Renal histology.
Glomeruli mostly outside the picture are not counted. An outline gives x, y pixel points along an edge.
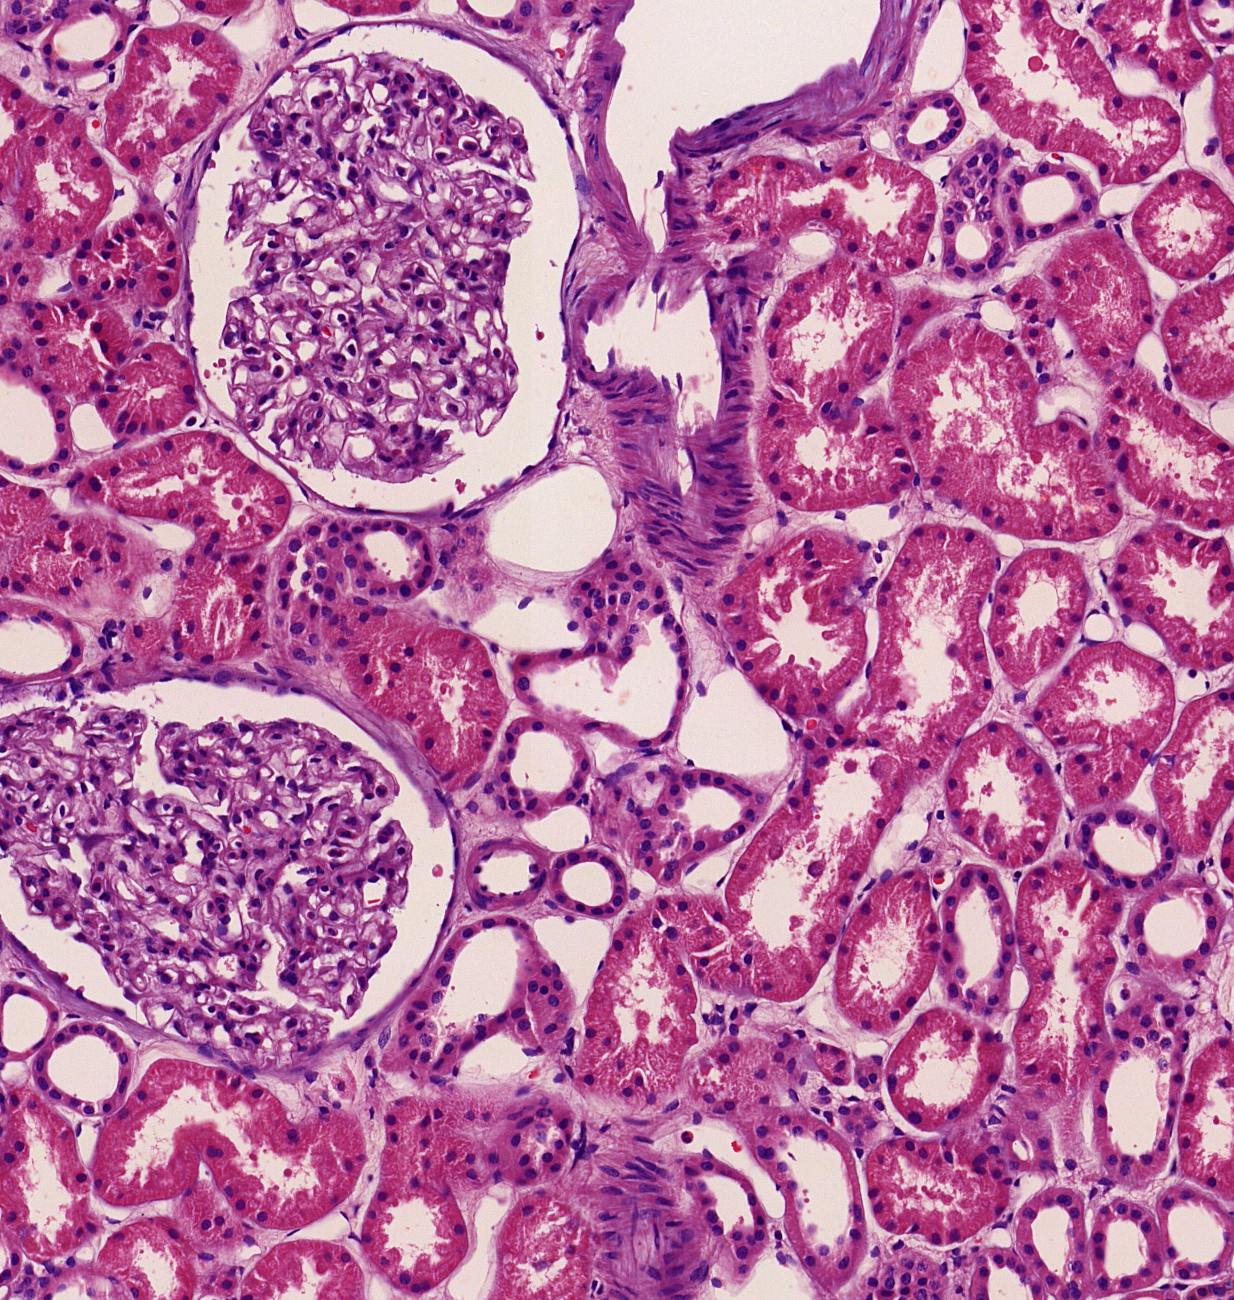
2 glomeruli, none sclerosed.
Normal:
- (1, 703) (0, 984) (89, 1037) (199, 1073) (303, 1078) (394, 1030) (456, 945) (489, 849) (463, 756) (378, 689) (175, 653) (cut by the edge)
- (466, 0) (350, 5) (238, 91) (168, 208) (177, 359) (248, 467) (370, 531) (504, 486) (586, 373) (599, 231) (563, 103)